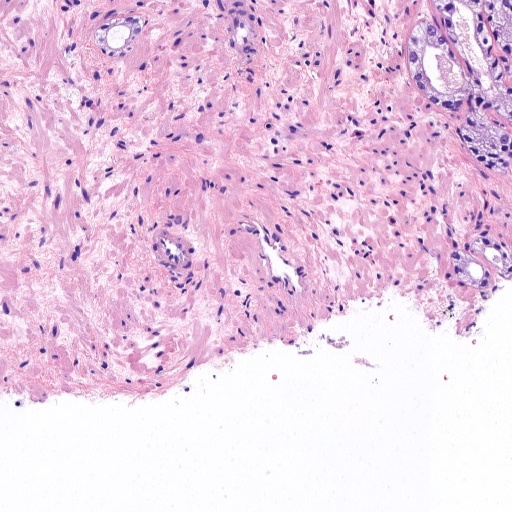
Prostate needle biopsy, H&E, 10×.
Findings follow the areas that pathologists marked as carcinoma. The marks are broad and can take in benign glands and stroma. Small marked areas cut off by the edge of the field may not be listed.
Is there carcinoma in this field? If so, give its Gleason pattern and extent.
Yes: adenocarcinoma, Gleason pattern 3.
Pattern 3 in about 5% of the tissue.